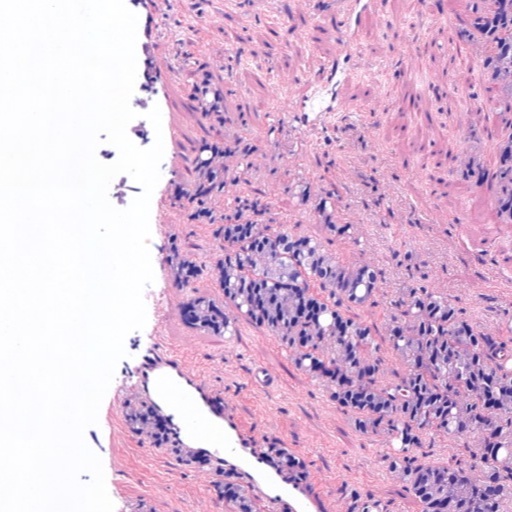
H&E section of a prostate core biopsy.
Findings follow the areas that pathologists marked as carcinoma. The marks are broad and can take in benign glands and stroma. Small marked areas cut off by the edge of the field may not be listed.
Diagnosis: prostatic adenocarcinoma
Gleason pattern 5: under 5% of the tissue